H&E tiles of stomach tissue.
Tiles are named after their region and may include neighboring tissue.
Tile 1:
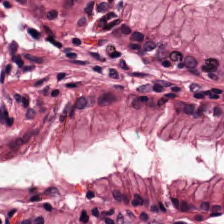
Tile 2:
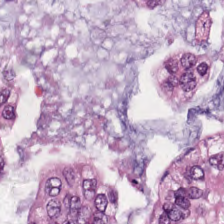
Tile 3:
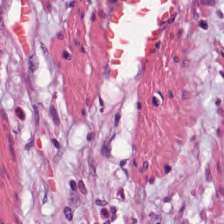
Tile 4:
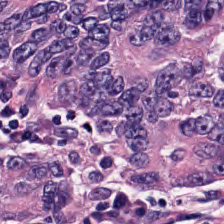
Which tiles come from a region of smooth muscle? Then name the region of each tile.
Tile 3.
Tile 1: normal gastric mucosa.
Tile 2: mucin.
Tile 3: smooth muscle.
Tile 4: tumor epithelium.